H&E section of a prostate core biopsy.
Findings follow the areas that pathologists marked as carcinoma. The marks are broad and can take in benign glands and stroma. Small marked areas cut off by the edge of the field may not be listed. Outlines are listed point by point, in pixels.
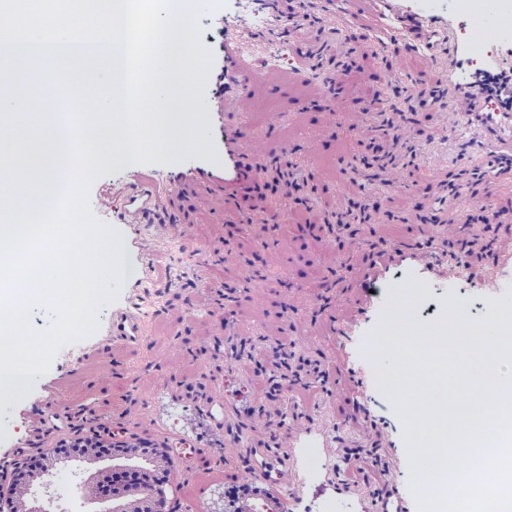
Benign prostatic tissue; no carcinoma.